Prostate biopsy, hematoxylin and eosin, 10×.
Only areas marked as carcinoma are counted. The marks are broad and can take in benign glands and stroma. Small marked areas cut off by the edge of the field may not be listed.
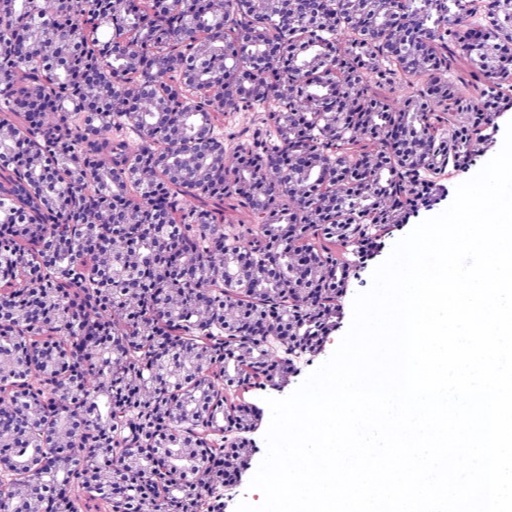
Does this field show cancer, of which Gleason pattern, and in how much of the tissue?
Yes: adenocarcinoma, Gleason pattern 4.
Pattern 4 in nearly all of the tissue.
No cribriform glands.